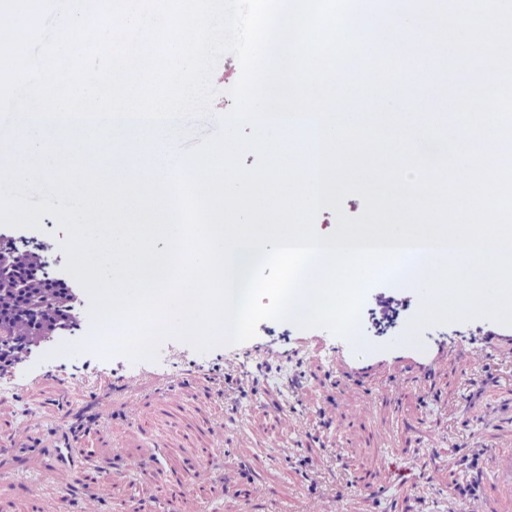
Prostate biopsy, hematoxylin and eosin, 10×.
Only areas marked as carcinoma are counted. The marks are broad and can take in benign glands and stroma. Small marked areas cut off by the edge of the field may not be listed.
Diagnosis: adenocarcinoma
Gleason pattern 4: about 5% of the tissue